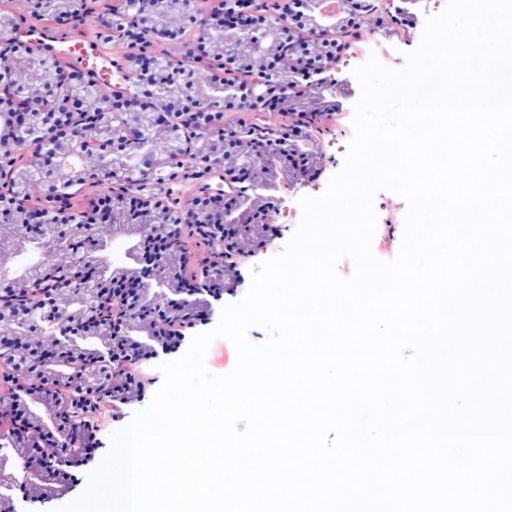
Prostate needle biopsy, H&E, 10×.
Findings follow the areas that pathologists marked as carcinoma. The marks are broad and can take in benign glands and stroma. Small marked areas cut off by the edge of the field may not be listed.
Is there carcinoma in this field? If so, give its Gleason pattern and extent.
Yes: prostatic adenocarcinoma, Gleason pattern 4.
Pattern 4 in about 90% of the tissue.